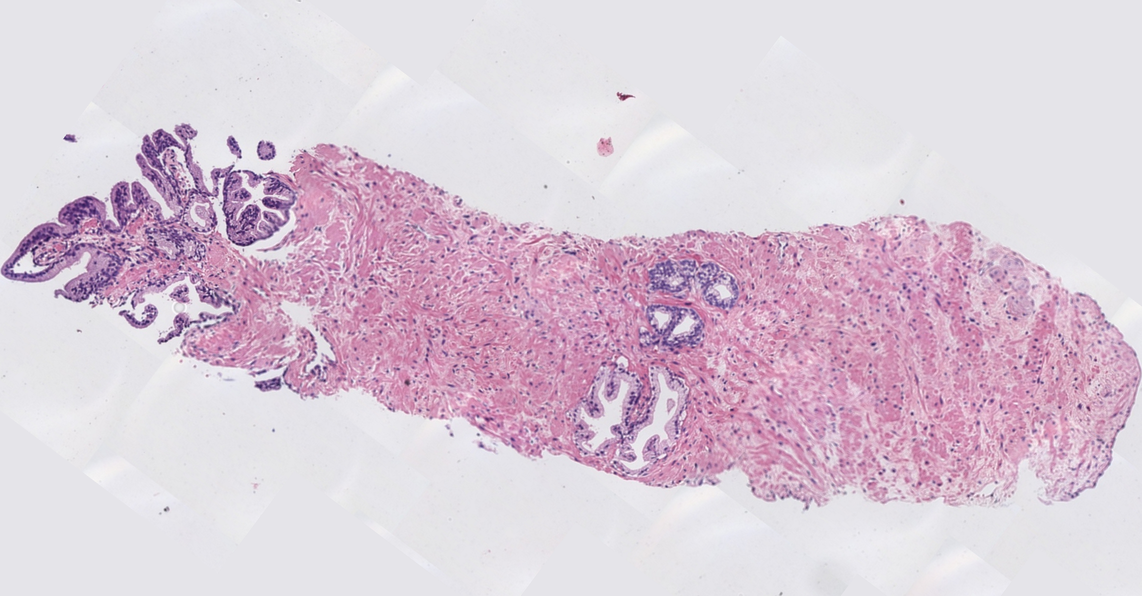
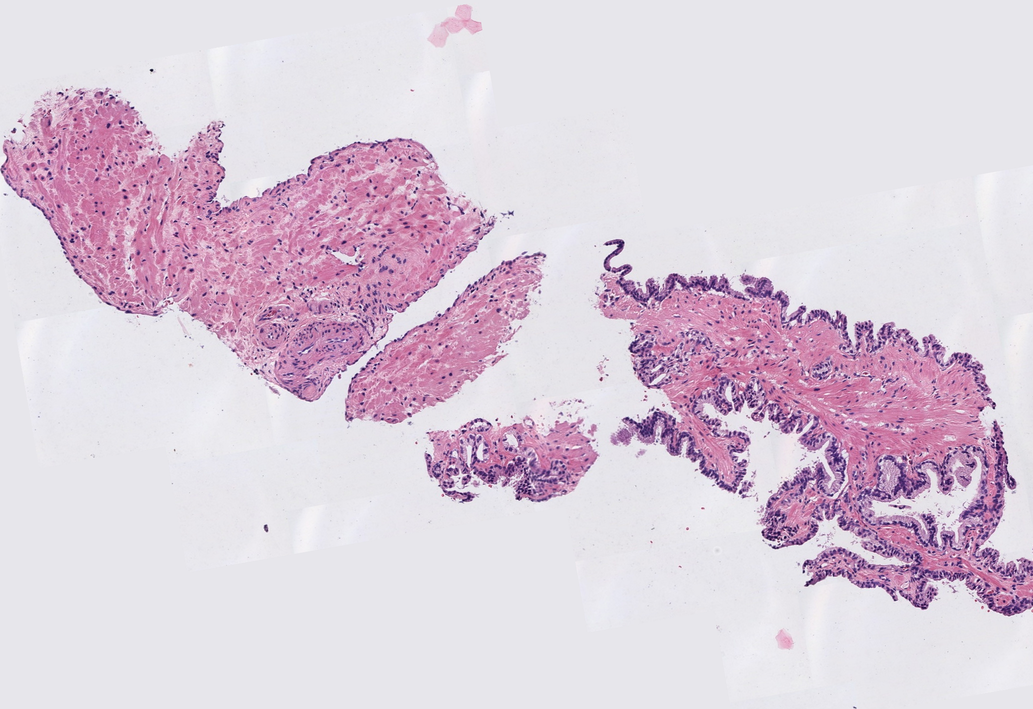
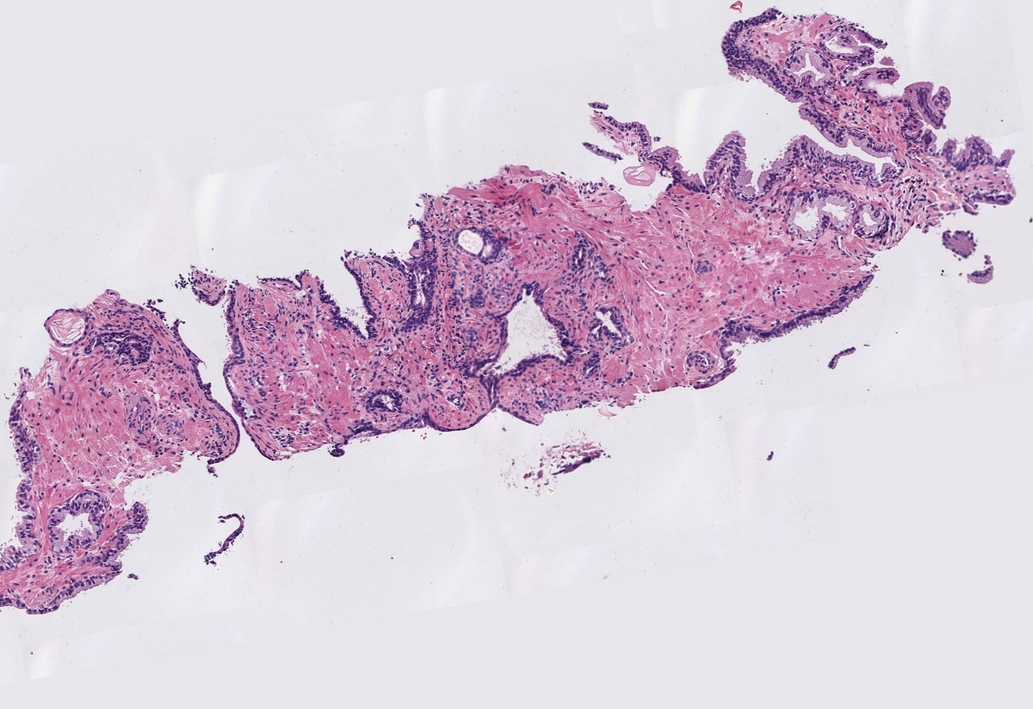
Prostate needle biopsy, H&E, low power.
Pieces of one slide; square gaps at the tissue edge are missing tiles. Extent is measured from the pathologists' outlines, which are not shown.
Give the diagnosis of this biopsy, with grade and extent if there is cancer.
Benign prostatic tissue; no carcinoma.